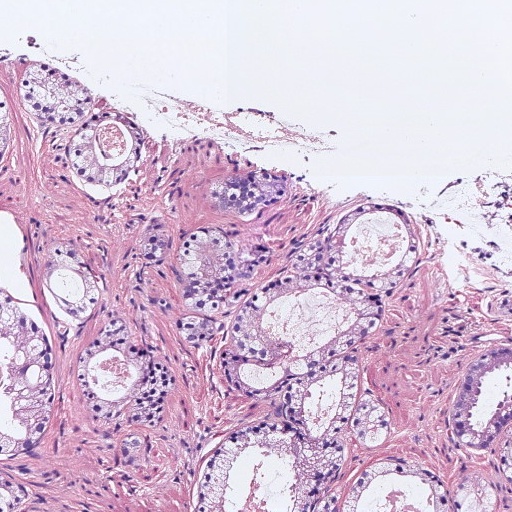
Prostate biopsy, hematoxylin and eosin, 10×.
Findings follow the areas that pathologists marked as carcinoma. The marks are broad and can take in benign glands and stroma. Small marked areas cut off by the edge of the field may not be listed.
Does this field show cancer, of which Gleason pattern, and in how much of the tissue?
Yes: prostatic adenocarcinoma, Gleason pattern 3.
Pattern 3 in about 30% of the tissue.